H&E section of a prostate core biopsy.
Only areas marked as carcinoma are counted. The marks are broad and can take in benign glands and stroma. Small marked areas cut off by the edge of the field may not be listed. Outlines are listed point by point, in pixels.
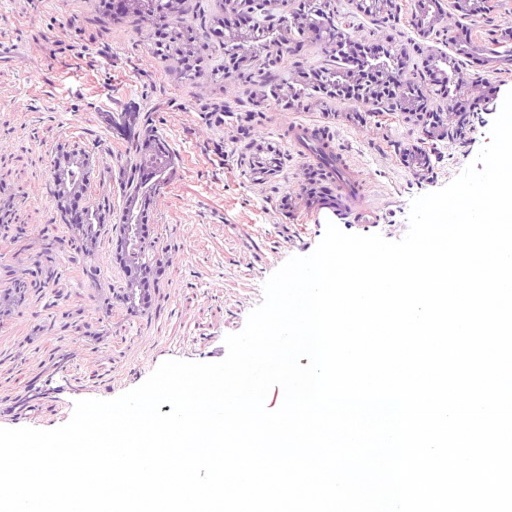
Adenocarcinoma, Gleason pattern 4 in nearly all of the tissue.
Pattern 4:
0,424 225,352 324,217 391,230 511,87 511,0 4,0